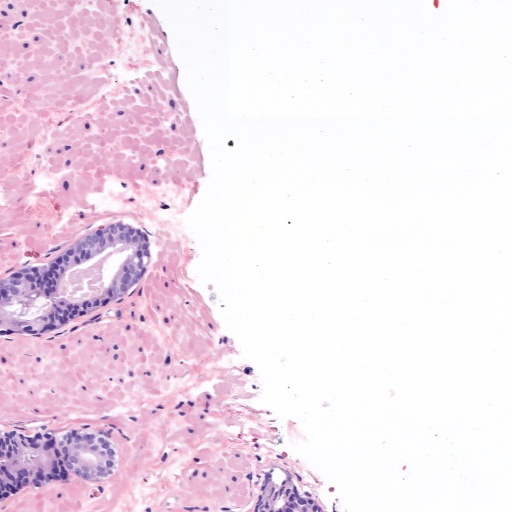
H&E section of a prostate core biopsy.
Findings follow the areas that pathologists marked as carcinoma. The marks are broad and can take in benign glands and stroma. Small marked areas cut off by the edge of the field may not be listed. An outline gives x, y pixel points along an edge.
Adenocarcinoma of the prostate, Gleason pattern 3 in about 10% of the tissue.
Pattern 3:
154,247 134,228 111,223 69,243 45,266 13,269 0,279 0,333 51,337 115,313 151,280